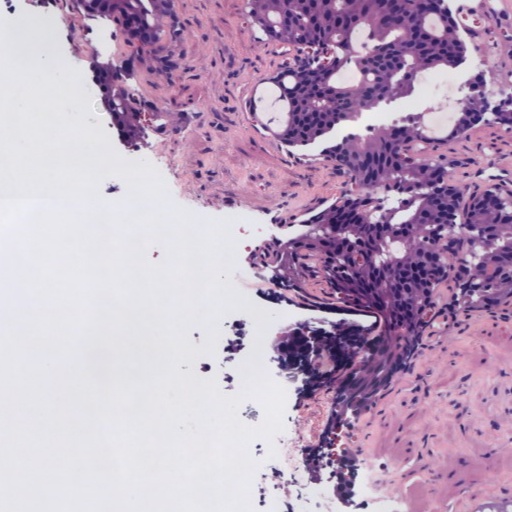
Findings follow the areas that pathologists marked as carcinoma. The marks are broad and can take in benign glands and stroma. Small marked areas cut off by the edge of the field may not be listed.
Prostate tissue from a needle core, H&E.
Diagnosis: adenocarcinoma
Gleason pattern 4: about 55% of the tissue
There is a cribriform component.